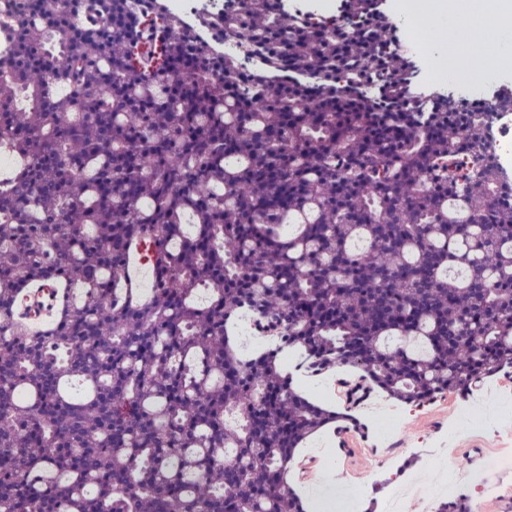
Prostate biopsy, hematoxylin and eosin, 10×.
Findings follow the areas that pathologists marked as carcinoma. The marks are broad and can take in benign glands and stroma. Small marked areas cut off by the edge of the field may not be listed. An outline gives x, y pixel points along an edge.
Adenocarcinoma of the prostate, Gleason pattern 4 in nearly all of the tissue.
There is a cribriform component.
Pattern 4:
0,0 0,511 305,511 318,432 511,385 511,105 416,89 389,0 247,3 206,36 149,0